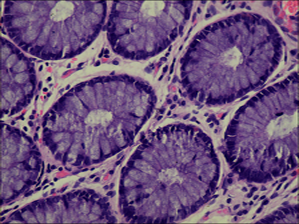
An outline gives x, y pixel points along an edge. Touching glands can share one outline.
Colorectal mucosa, biopsy, H&E.
Findings: benign colorectal glands without dysplasia.
Crypts:
(3, 37) (0, 37) (0, 117) (11, 115) (26, 105) (36, 83) (28, 60)
(4, 123) (0, 123) (0, 204) (26, 192) (35, 182) (40, 165) (39, 153) (32, 140)
(108, 210) (107, 198) (99, 198) (88, 190) (36, 200) (13, 212) (3, 223) (116, 223)
(9, 36) (43, 59) (81, 52) (97, 36) (105, 16) (105, 0) (5, 0)
(151, 87) (126, 74) (92, 78) (44, 114) (43, 139) (63, 163) (104, 160) (126, 147) (156, 100)
(113, 50) (137, 59) (162, 50) (182, 34) (192, 0) (114, 0) (107, 25)
(197, 127) (167, 125) (132, 154) (119, 184) (120, 210) (129, 223) (175, 223) (198, 209) (212, 192) (219, 163) (209, 137)
(270, 22) (243, 12) (205, 27) (180, 60) (189, 97) (222, 103) (261, 84) (281, 55) (281, 38)
(297, 73) (257, 93) (229, 123) (223, 153) (239, 178) (265, 182) (298, 163)
(298, 204) (280, 206) (256, 223) (298, 223)